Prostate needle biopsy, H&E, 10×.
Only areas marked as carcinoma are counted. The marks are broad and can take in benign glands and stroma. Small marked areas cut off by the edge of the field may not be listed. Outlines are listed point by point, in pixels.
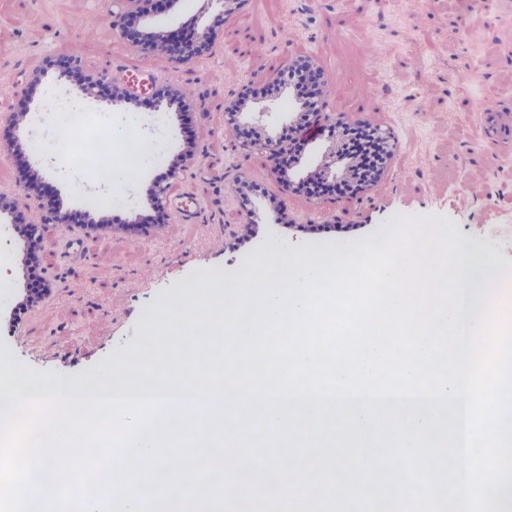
No carcinoma. Benign prostate.